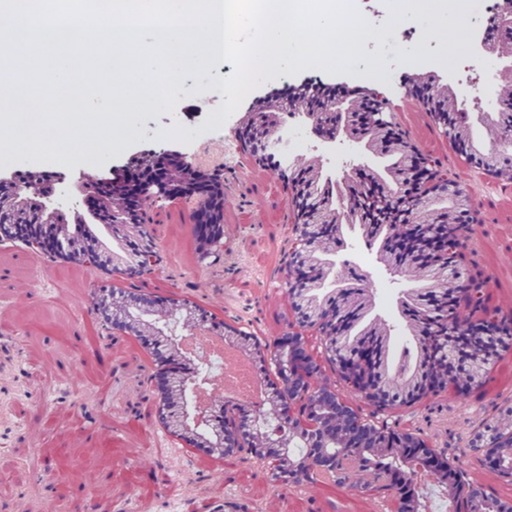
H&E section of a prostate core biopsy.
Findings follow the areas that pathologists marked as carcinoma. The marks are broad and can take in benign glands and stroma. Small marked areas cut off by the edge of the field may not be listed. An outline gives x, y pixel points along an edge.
Diagnosis: adenocarcinoma
Gleason pattern 4: about 20% of the tissue
Gleason pattern 3: under 5% of the tissue
Pattern 4:
(83, 300) (104, 330) (132, 342) (147, 356) (153, 368) (149, 390) (168, 440) (209, 460) (228, 462) (235, 454) (233, 414) (238, 413) (245, 456) (269, 465) (268, 481) (279, 489) (305, 486) (317, 466) (338, 465) (355, 456) (387, 485) (400, 503) (399, 511) (466, 511) (468, 483) (464, 495) (464, 478) (441, 450) (419, 434) (374, 428) (365, 423) (363, 412) (346, 412) (333, 396) (328, 372) (311, 388) (321, 369) (309, 349) (286, 332) (274, 337) (268, 353) (257, 334) (204, 300) (184, 292) (140, 290) (111, 277) (98, 282)
Pattern 3:
(511, 404) (502, 408) (468, 440) (466, 453) (476, 454) (480, 461) (488, 463) (487, 477) (490, 482) (485, 487) (476, 488) (472, 496) (471, 511) (511, 511)